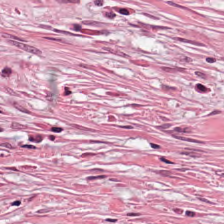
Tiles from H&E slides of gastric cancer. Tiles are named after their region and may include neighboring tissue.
Region of stroma.
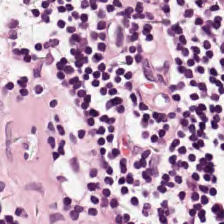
Region of lymphocyte aggregate.
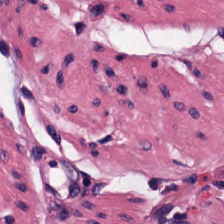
Region of muscle.
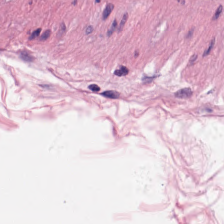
Region of muscle.
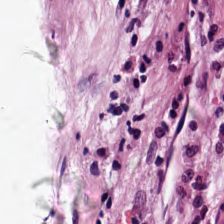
Region of stroma.
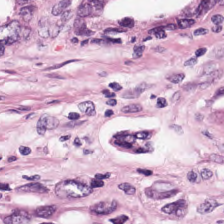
Region of stroma.